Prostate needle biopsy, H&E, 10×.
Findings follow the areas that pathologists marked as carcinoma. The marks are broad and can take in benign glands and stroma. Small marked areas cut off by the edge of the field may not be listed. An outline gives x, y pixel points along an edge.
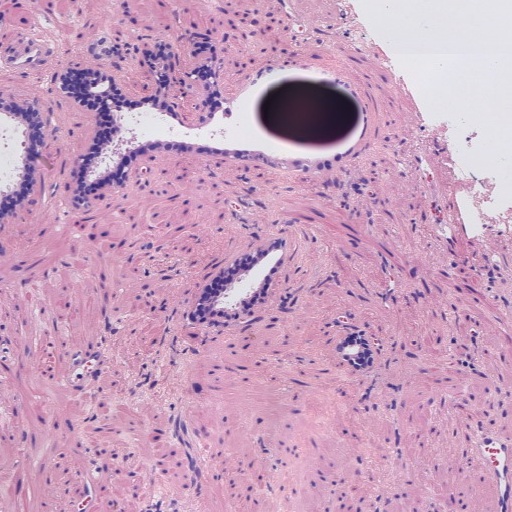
No carcinoma. Benign prostate.